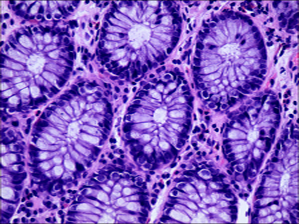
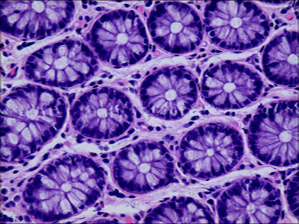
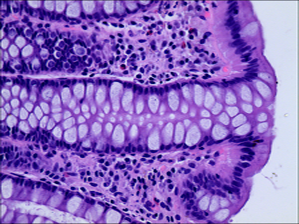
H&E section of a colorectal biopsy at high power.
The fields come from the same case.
The tissue shows benign colorectal glands without dysplasia.